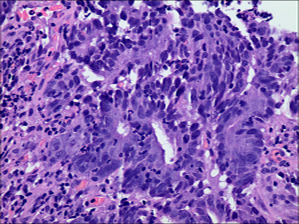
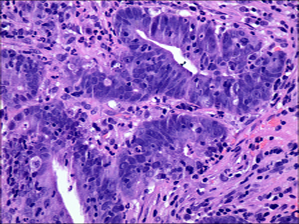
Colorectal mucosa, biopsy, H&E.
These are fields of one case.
Impression: adenocarcinoma.